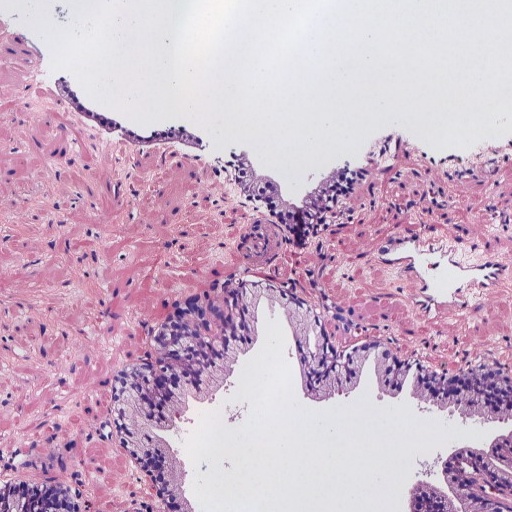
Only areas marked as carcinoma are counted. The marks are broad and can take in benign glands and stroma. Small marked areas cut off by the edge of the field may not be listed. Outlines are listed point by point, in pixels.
H&E section of a prostate core biopsy.
No carcinoma. Benign prostate.